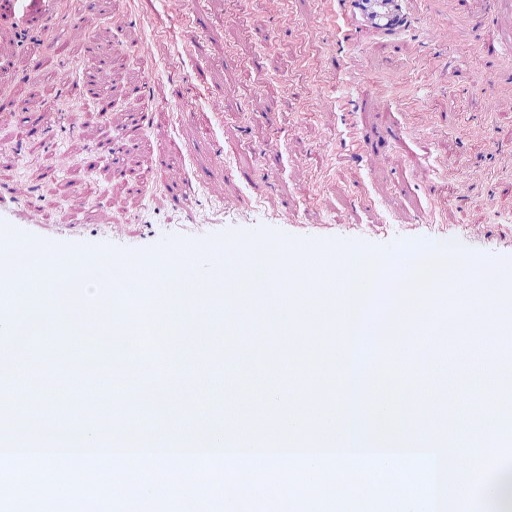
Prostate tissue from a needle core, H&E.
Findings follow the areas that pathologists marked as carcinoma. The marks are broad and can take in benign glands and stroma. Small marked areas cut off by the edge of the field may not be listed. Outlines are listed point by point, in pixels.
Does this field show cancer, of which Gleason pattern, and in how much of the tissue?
No carcinoma. Benign prostate.